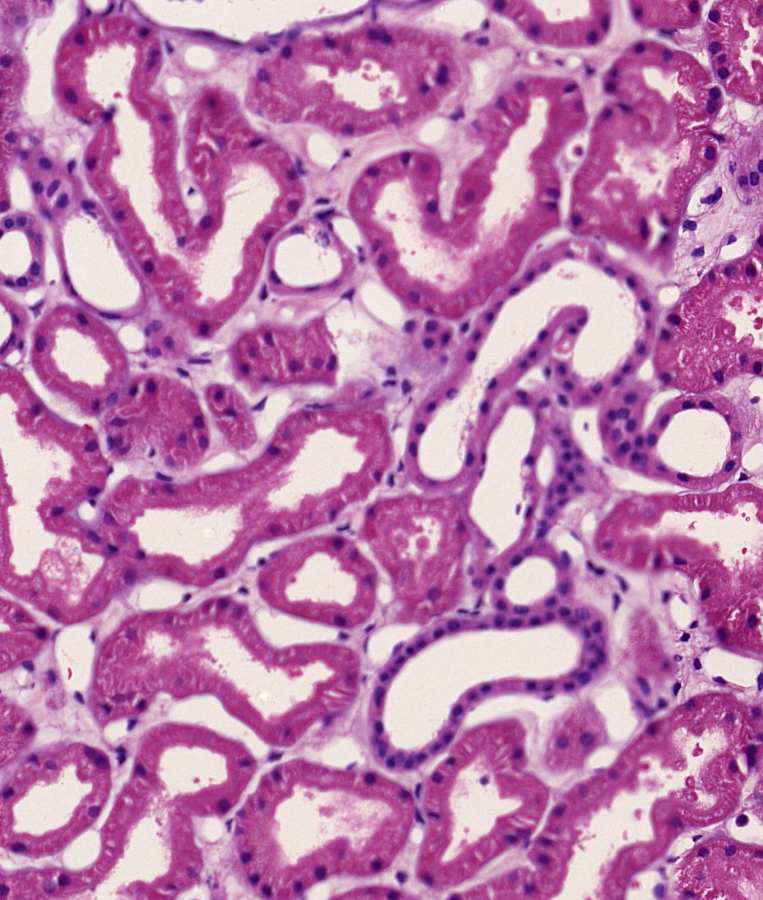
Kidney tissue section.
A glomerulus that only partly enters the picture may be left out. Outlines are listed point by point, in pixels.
No whole glomerulus in this field.